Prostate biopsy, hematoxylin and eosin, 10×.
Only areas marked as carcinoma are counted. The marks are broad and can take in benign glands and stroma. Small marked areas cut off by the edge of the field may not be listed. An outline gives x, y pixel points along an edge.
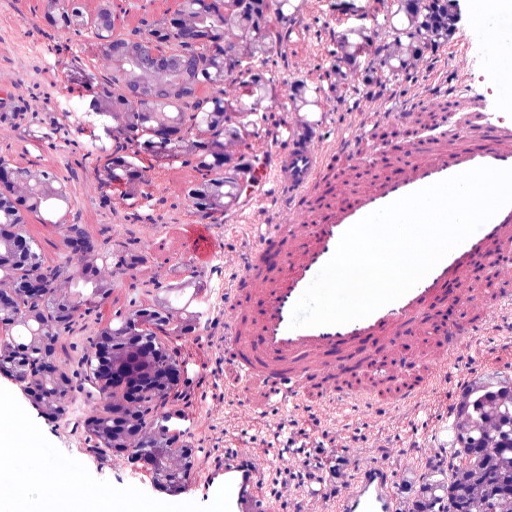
Prostatic adenocarcinoma, Gleason pattern 5 in under 5% of the tissue.
Pattern 5:
41,6 42,23 55,31 63,31 67,27 73,32 90,32 97,40 111,39 119,31 115,32 116,6 118,0 103,0 103,6 95,9 93,19 89,25 85,9 78,3 71,4 67,11 64,11 62,7 53,0 45,0